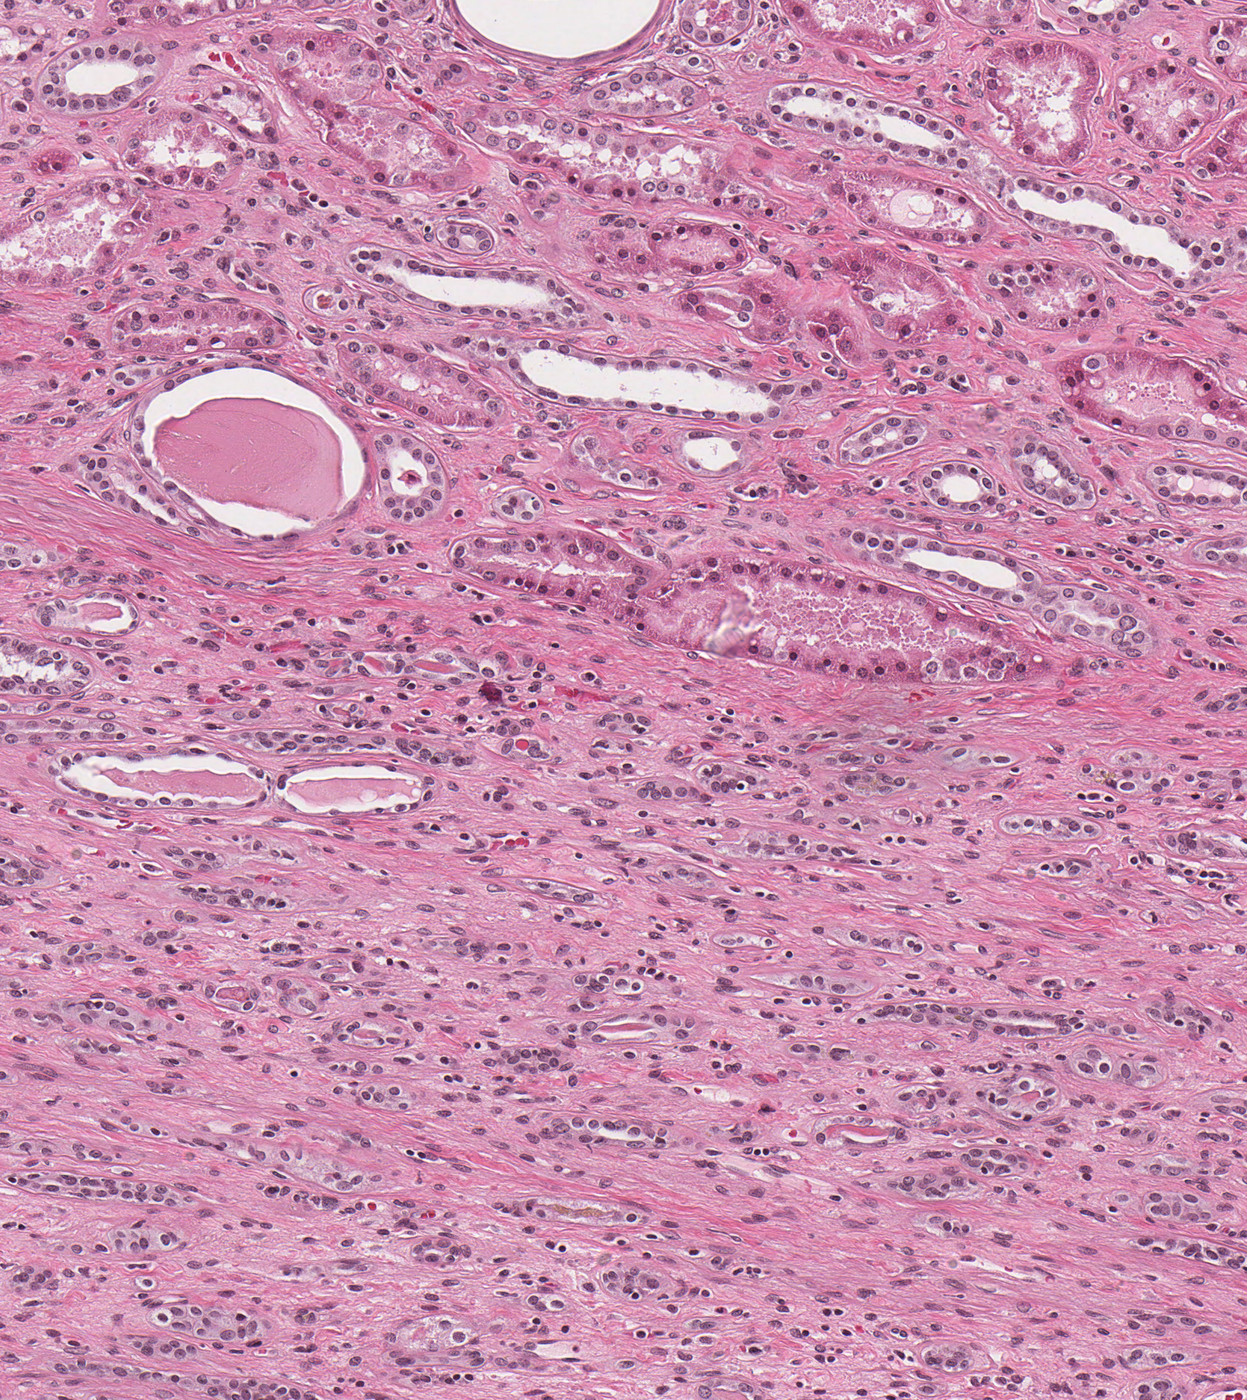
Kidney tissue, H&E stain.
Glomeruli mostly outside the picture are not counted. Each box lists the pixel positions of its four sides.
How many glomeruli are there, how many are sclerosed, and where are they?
No glomeruli in this field.